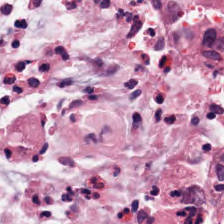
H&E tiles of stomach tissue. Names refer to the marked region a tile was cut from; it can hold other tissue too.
Region of debris.
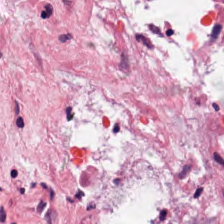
Region of stroma.
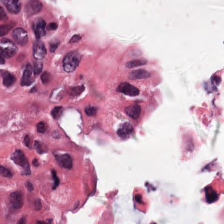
Region of tumor epithelium.
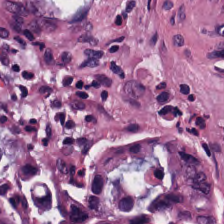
Region of tumor epithelium.